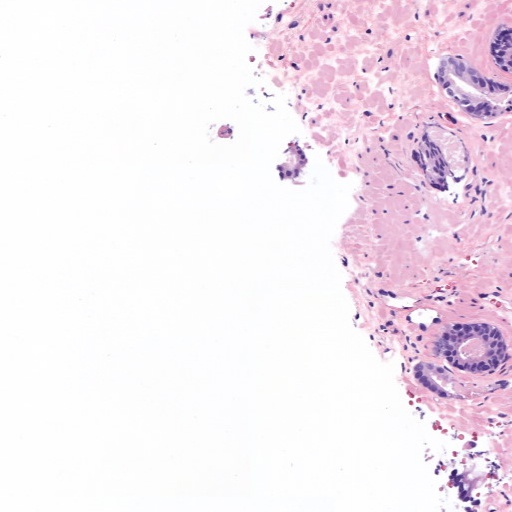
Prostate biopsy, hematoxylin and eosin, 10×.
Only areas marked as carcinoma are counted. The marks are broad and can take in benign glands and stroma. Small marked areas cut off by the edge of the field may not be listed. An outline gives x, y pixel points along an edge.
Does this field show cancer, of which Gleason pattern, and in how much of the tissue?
Yes: adenocarcinoma of the prostate, Gleason pattern 3.
Pattern 3 in under 5% of the tissue.
Pattern 3:
425,347 428,359 479,373 511,357 511,325 497,327 492,323 455,320 441,327